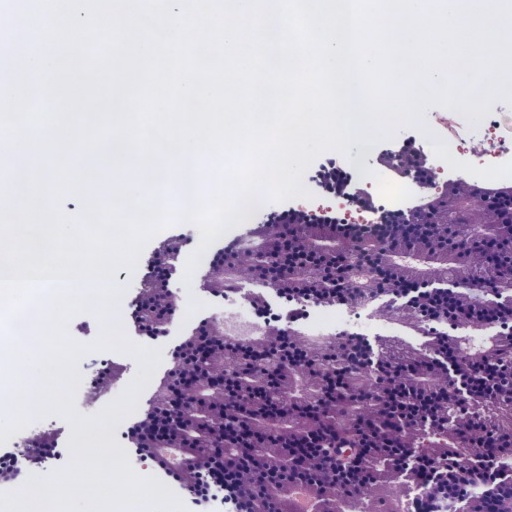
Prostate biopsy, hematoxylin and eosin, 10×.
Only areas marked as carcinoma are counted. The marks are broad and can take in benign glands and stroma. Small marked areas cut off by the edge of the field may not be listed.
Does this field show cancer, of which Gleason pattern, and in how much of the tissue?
Yes: prostatic adenocarcinoma, Gleason pattern 4.
Pattern 4 in about 80% of the tissue.
Cribriform glands are present.